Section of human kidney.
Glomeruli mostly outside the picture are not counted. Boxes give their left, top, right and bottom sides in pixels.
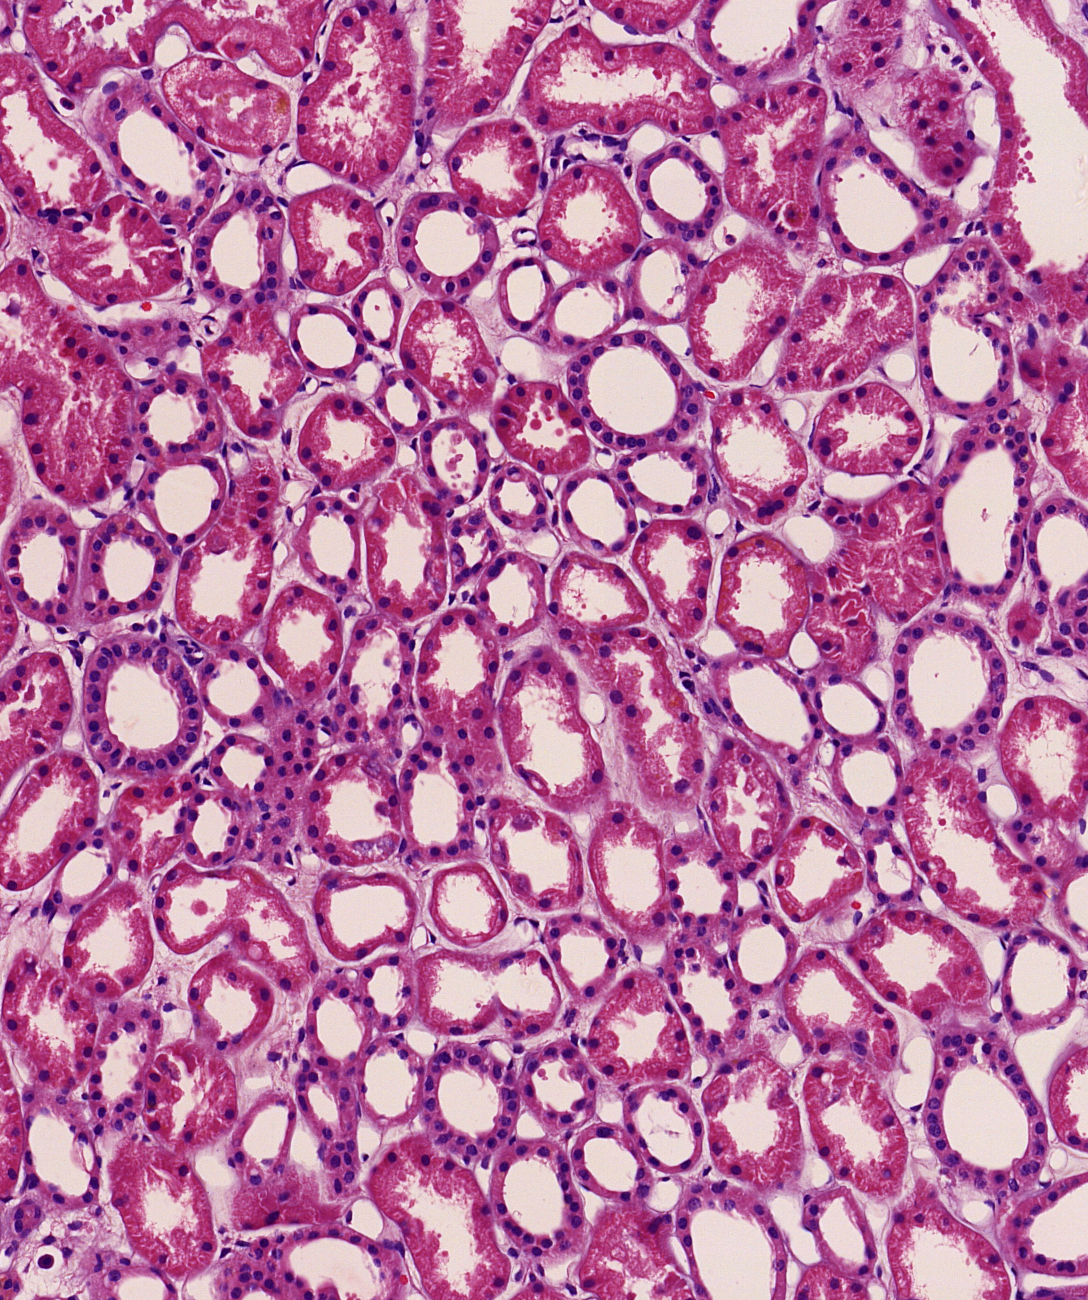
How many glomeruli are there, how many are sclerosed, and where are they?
This field holds no glomerulus.